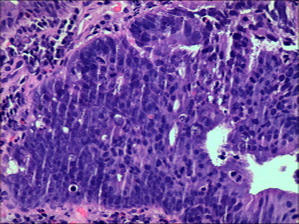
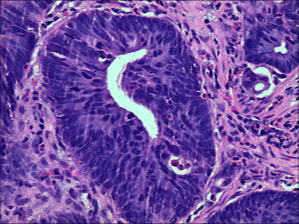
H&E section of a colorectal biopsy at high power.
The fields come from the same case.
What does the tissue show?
Colorectal adenocarcinoma.